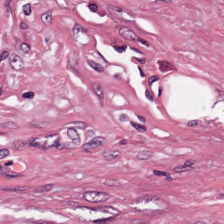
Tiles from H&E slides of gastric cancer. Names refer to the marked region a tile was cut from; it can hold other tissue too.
Tissue type: stroma.
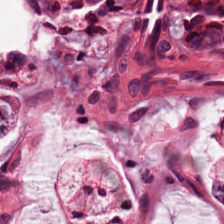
Tissue type: tumor epithelium.
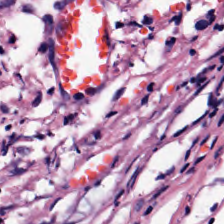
Tissue type: stroma.
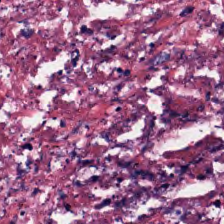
Tissue type: debris.
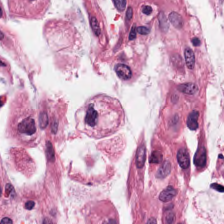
Tissue type: tumor epithelium.
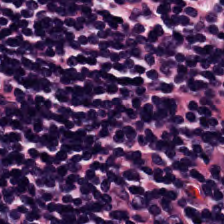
Tissue type: lymphocyte aggregate.